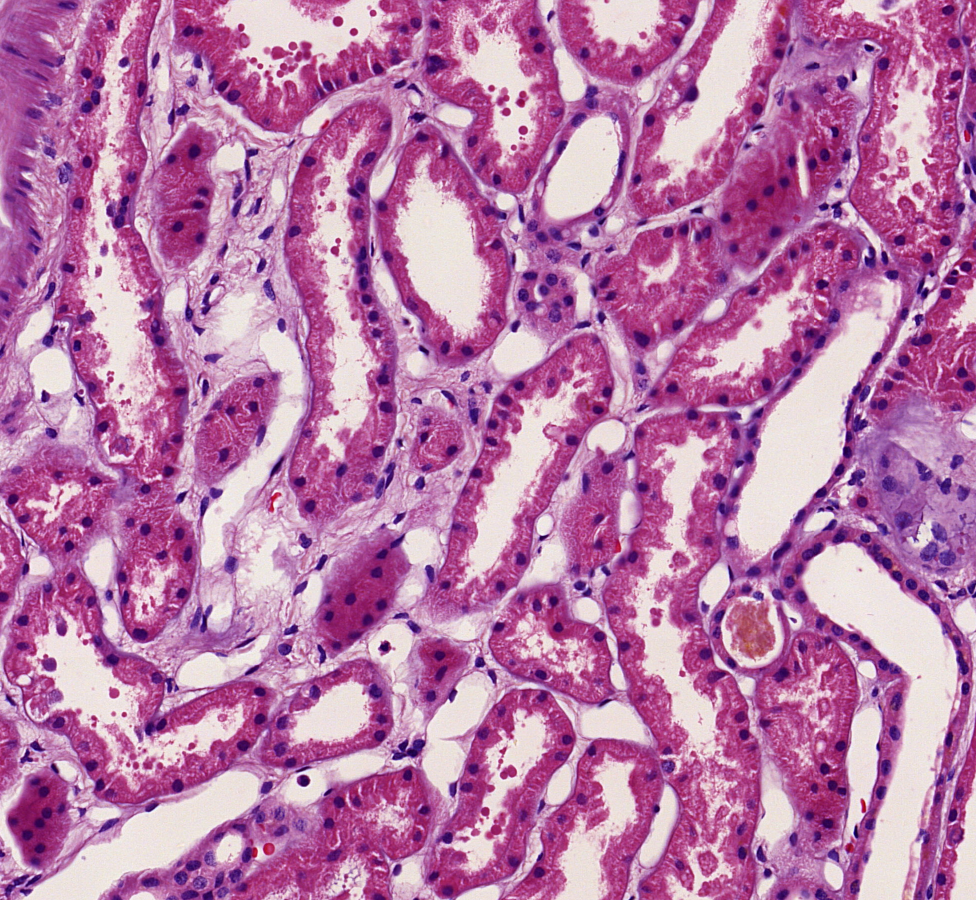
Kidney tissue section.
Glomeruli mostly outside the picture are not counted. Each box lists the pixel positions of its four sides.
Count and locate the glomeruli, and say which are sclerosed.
No glomeruli in this field.